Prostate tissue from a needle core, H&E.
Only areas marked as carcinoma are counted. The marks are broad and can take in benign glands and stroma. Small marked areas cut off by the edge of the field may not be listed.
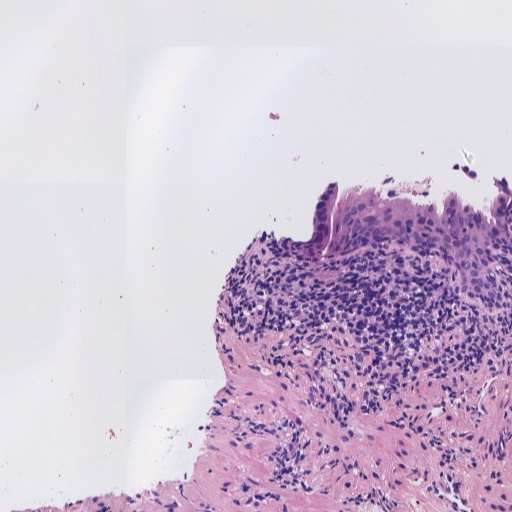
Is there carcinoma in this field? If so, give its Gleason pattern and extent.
Benign prostatic tissue; no carcinoma.